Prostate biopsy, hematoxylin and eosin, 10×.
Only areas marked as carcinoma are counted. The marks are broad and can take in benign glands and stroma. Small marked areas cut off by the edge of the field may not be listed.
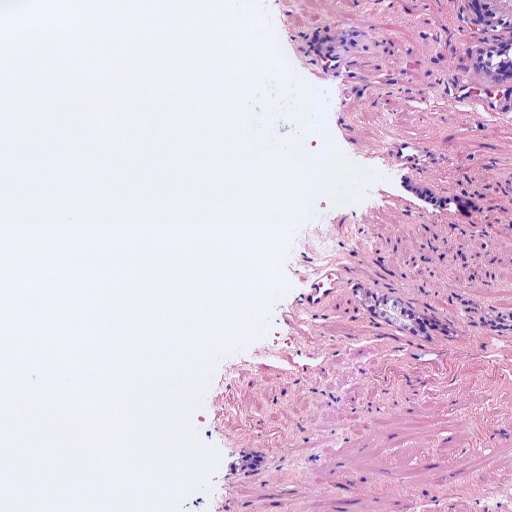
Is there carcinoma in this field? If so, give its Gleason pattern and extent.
No carcinoma. Benign prostate.